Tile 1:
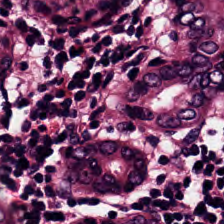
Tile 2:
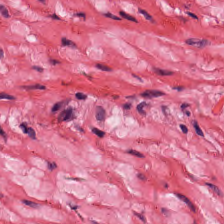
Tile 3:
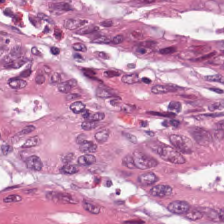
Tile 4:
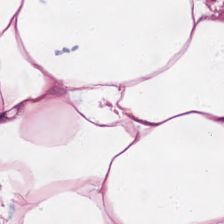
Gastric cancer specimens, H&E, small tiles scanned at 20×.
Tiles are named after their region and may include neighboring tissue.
Tile 1: tumor epithelium.
Tile 2: muscle.
Tile 3: tumor epithelium.
Tile 4: adipose tissue.